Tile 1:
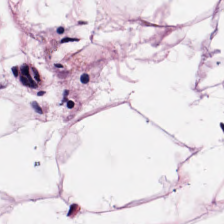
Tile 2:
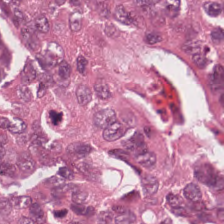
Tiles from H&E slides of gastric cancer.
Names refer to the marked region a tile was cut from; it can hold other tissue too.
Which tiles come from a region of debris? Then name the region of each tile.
None of them.
Tile 1: adipose tissue.
Tile 2: tumor epithelium.